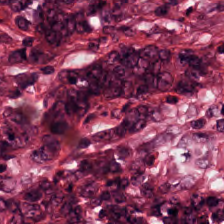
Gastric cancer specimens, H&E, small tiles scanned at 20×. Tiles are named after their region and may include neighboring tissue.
Region of tumor epithelium.